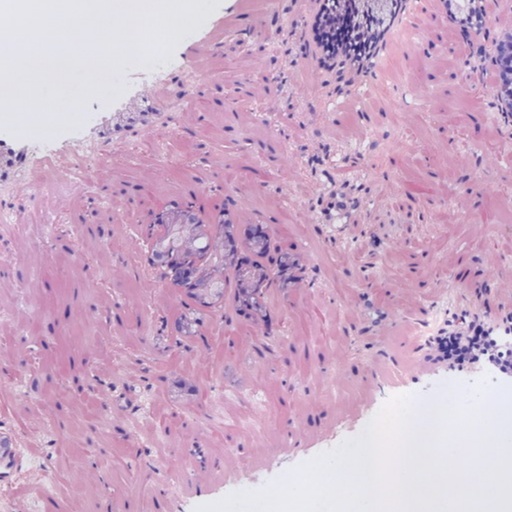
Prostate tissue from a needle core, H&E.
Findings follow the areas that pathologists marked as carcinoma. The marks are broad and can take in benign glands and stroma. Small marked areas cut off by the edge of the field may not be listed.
Adenocarcinoma, Gleason pattern 4 in about 5% of the tissue.
Cribriform pattern: absent.